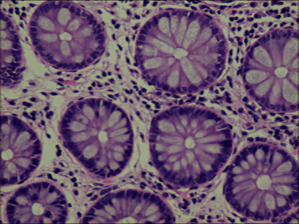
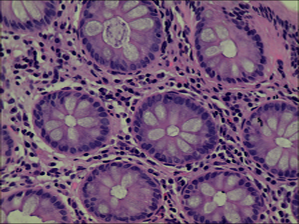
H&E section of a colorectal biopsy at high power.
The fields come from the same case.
The tissue shows benign colorectal glands without dysplasia.